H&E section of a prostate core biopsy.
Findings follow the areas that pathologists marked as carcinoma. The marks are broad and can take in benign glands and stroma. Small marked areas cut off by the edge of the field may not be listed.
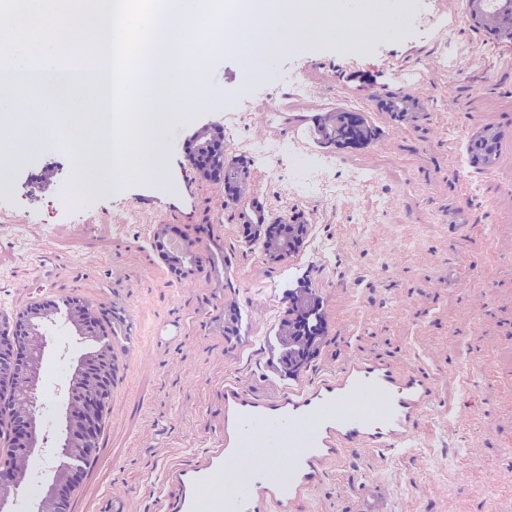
Diagnosis: prostatic adenocarcinoma
Gleason pattern 3: about 55% of the tissue